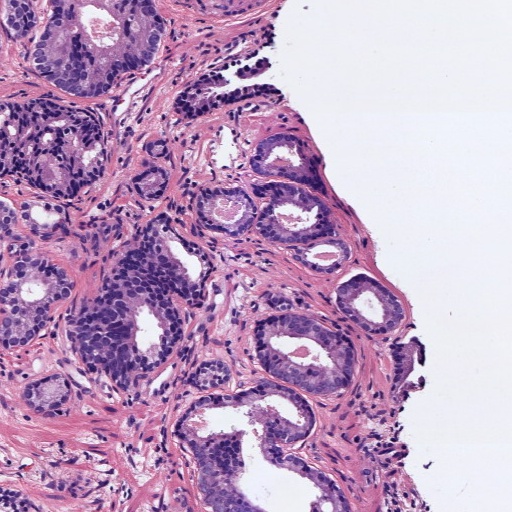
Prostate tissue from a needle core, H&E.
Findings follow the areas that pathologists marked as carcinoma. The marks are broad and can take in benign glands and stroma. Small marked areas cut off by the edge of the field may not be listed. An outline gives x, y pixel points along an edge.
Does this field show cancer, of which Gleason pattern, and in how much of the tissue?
Yes: prostatic adenocarcinoma, Gleason pattern 4.
Pattern 4 in about 5% of the tissue.
Pattern 4:
0,92 0,192 64,202 104,175 105,134 90,110 57,96